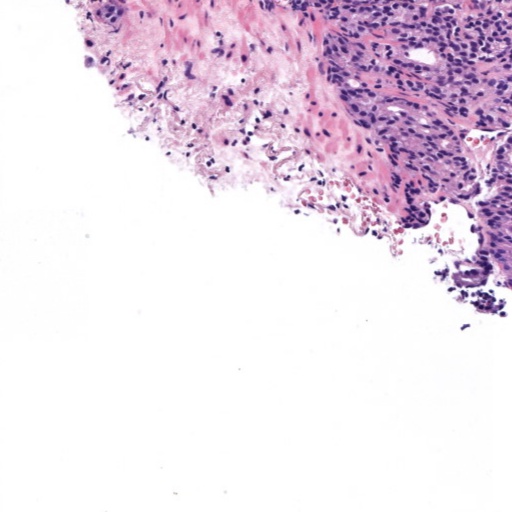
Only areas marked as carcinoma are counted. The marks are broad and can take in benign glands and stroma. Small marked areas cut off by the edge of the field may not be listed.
Prostate needle biopsy, H&E, 10×.
Adenocarcinoma of the prostate, Gleason pattern 4 in about 40% of the tissue.
No cribriform glands.